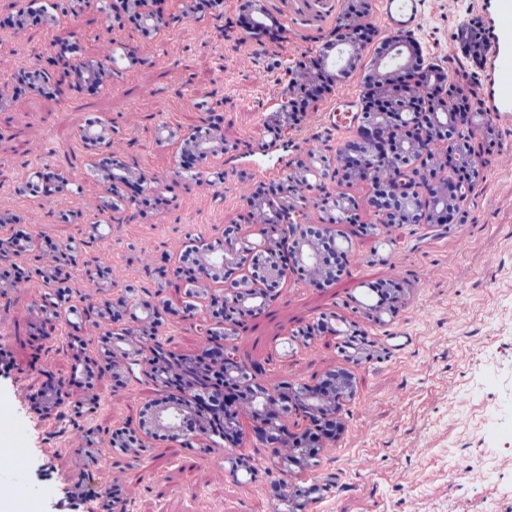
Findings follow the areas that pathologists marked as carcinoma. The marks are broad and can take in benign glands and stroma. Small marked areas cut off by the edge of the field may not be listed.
Prostate biopsy, hematoxylin and eosin, 10×.
Prostatic adenocarcinoma, Gleason pattern 4 in about 85% of the tissue.
No cribriform glands.